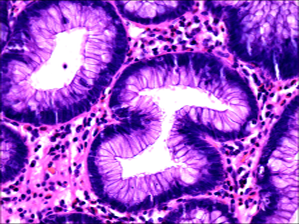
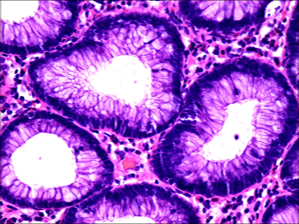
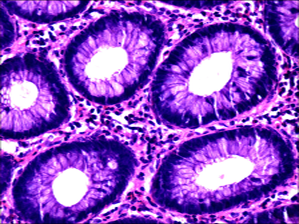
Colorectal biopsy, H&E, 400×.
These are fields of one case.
Diagnosis: low-grade intraepithelial neoplasia.